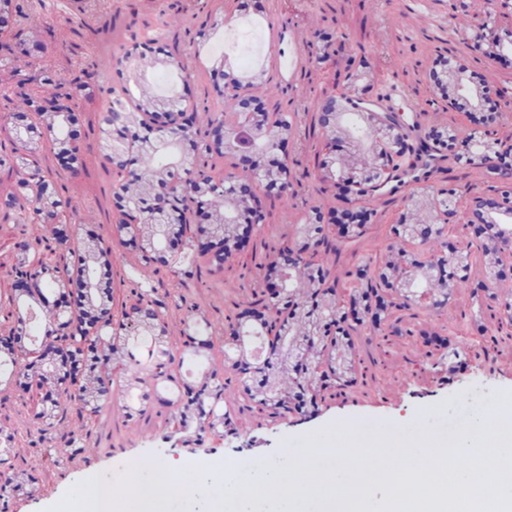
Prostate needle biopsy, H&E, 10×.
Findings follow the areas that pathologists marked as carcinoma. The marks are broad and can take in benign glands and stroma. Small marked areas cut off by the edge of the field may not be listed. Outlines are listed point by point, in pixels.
Prostatic adenocarcinoma, Gleason pattern 4 in about 85% of the tissue.
Pattern 4:
511,0 465,0 470,54 430,46 418,114 353,36 321,25 298,171 292,113 267,91 298,90 305,50 276,0 223,0 198,20 195,87 158,33 118,47 106,88 98,60 69,81 43,66 50,99 0,125 0,501 36,496 104,425 155,413 154,439 319,404 358,379 372,333 447,372 461,347 421,319 458,286 476,340 511,345
0,0 0,71 9,70 22,55 30,55 41,63 49,63 52,57 50,44 38,26 27,18 38,8 40,0